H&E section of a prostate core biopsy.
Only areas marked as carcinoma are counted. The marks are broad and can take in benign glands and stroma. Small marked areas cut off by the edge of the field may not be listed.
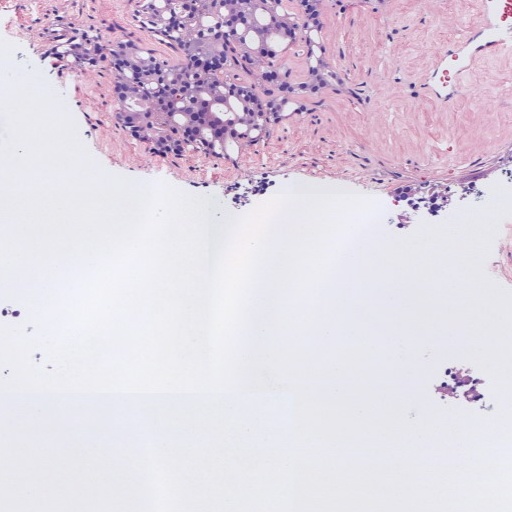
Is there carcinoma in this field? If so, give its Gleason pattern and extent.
Yes: adenocarcinoma, Gleason pattern 4.
Pattern 4 in about 45% of the tissue.
There is a cribriform component.